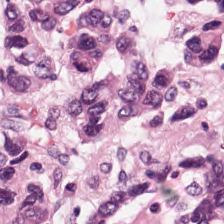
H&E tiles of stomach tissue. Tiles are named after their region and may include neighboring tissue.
Tissue type: tumor epithelium.